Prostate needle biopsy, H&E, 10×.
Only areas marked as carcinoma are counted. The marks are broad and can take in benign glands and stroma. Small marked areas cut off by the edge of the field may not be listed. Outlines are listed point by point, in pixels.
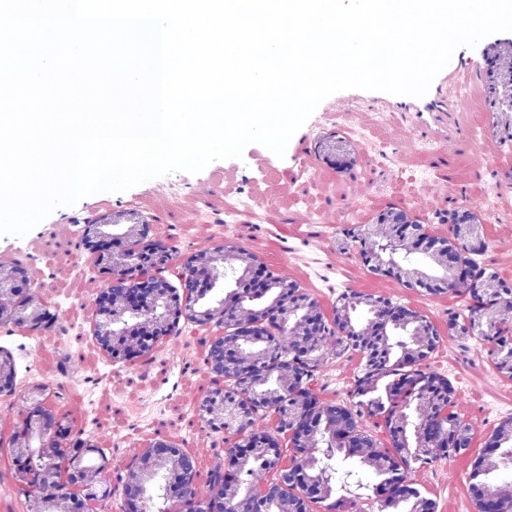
Adenocarcinoma of the prostate, Gleason pattern 3 in about 55% and pattern 4 in under 5% of the tissue.
Pattern 3:
0,340 0,500 12,511 109,511 114,464 106,443 57,440 53,406 32,397
88,298 92,339 121,379 121,511 511,511 511,407 488,418 461,407 451,373 426,359 437,319 391,288 346,277 306,295 251,240 210,233 163,275
Pattern 4:
0,258 0,329 10,336 25,337 41,336 54,329 58,312 42,281 22,262